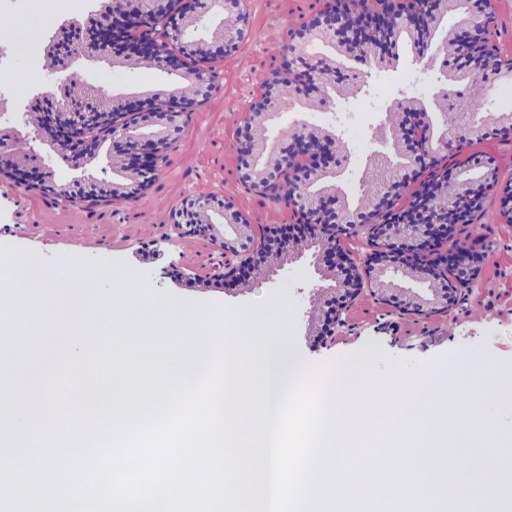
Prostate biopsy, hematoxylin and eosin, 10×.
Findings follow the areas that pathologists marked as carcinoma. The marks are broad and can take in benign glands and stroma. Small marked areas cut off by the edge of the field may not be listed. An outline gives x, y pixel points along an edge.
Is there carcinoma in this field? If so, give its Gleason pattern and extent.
No carcinoma. Benign prostate.